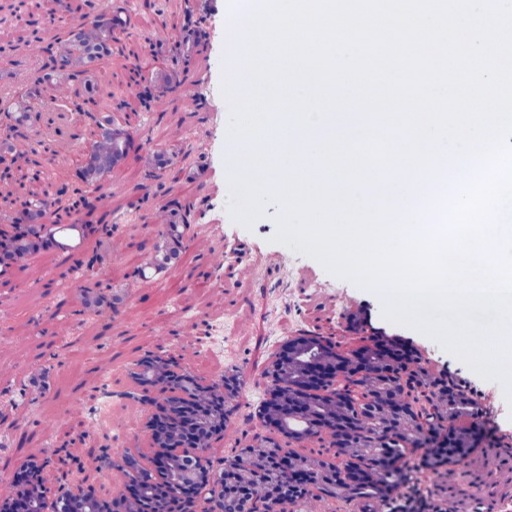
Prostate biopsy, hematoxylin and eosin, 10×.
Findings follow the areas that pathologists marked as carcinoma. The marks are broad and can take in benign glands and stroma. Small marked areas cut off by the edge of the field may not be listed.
Prostatic adenocarcinoma, Gleason pattern 4 in about 80% of the tissue.
Cribriform pattern: absent.